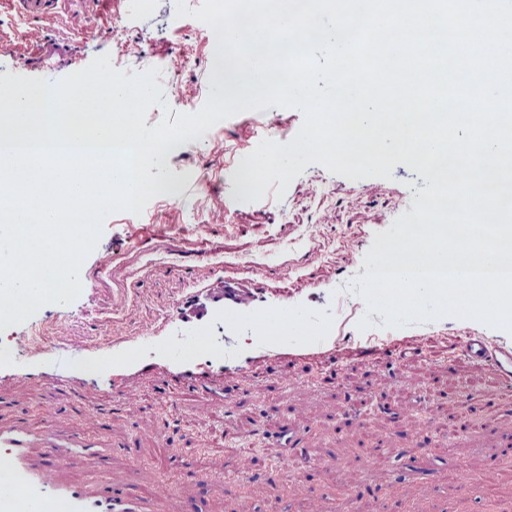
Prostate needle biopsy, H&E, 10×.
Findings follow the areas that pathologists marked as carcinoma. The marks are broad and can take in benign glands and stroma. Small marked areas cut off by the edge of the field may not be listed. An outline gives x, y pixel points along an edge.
No carcinoma. Benign prostate.